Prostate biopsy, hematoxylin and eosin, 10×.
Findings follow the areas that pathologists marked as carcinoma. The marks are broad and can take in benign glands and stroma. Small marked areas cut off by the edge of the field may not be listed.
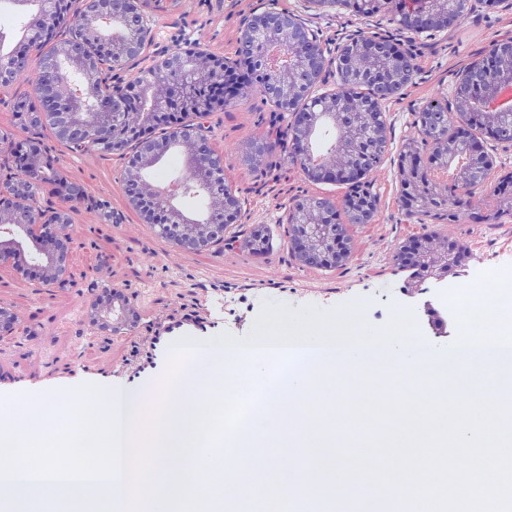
Diagnosis: prostatic adenocarcinoma
Gleason pattern 3: about 85% of the tissue